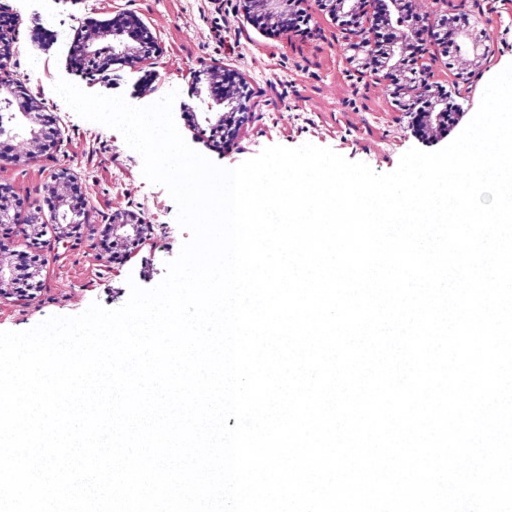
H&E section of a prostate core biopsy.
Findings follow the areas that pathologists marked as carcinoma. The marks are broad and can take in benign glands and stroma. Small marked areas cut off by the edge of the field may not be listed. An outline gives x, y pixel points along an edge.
Adenocarcinoma of the prostate, Gleason pattern 4 in about 10% of the tissue.
No cribriform glands.
Pattern 4:
74,167 0,183 0,300 32,304 43,299 64,252 58,244 86,232 94,197